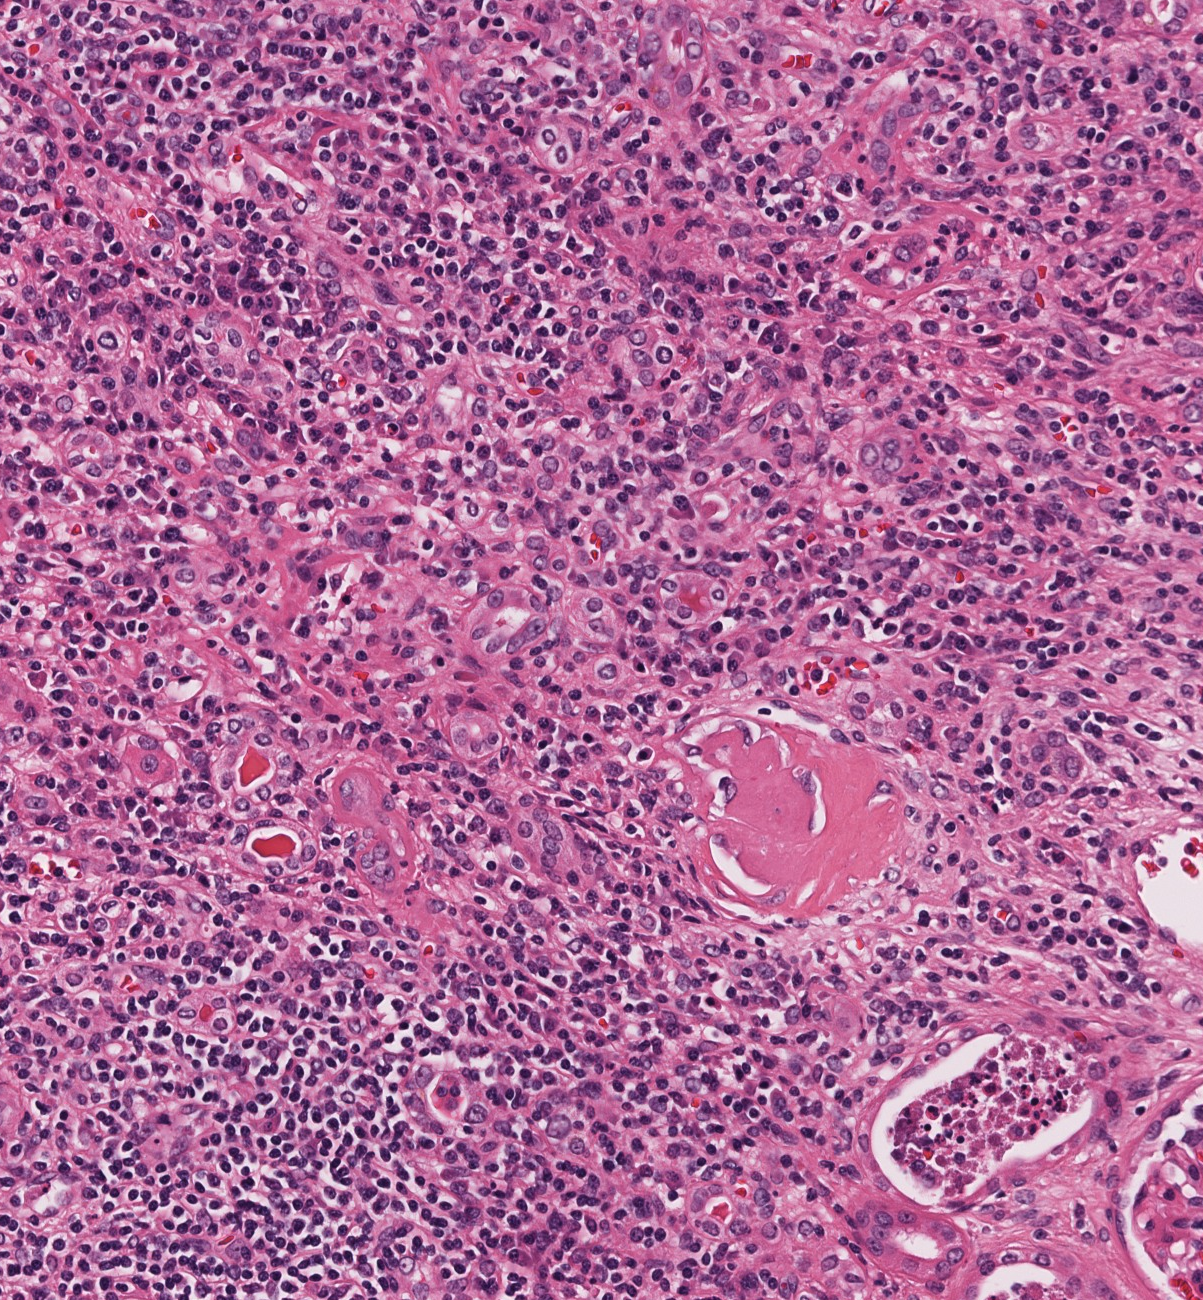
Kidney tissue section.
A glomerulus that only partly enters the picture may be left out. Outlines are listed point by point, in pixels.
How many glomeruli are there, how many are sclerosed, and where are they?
One sclerotic glomerulus.
Sclerotic:
- 807,710 678,735 662,864 758,950 877,899 909,775